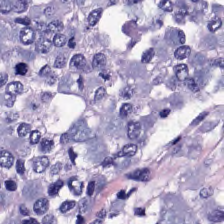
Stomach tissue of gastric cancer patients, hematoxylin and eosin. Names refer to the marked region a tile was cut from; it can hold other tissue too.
Tissue type: tumor epithelium.
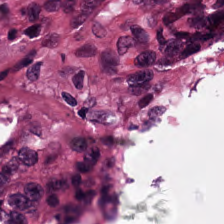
Tissue type: tumor epithelium.
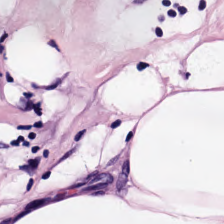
Tissue type: adipose tissue.
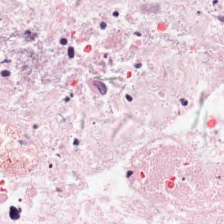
Tissue type: debris.